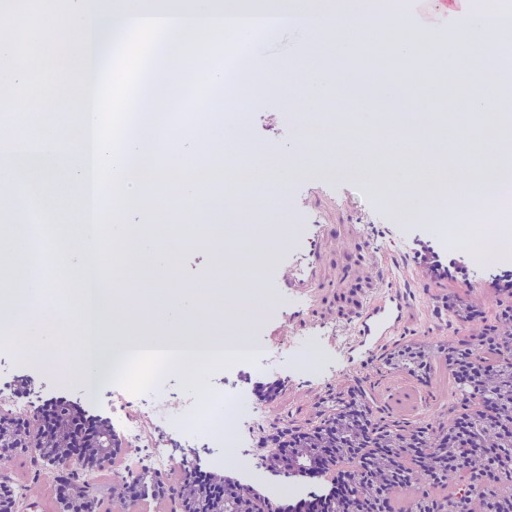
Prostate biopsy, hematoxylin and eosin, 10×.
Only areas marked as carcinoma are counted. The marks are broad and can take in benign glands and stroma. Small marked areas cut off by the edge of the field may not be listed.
Adenocarcinoma of the prostate, Gleason pattern 4 in about 60% of the tissue.
Cribriform pattern: absent.